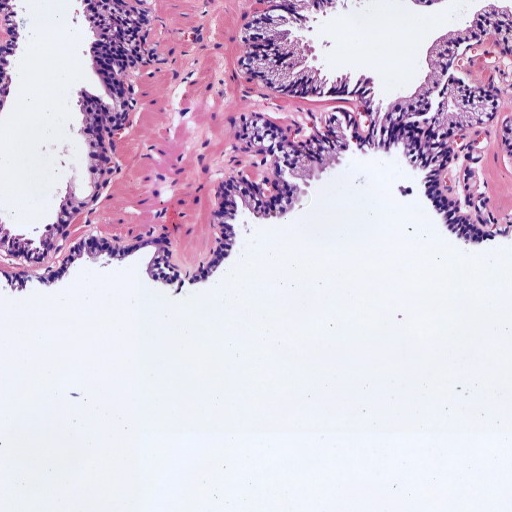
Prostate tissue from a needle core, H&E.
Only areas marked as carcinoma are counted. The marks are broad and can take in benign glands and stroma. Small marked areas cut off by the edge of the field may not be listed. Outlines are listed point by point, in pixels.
No carcinoma. Benign prostate.